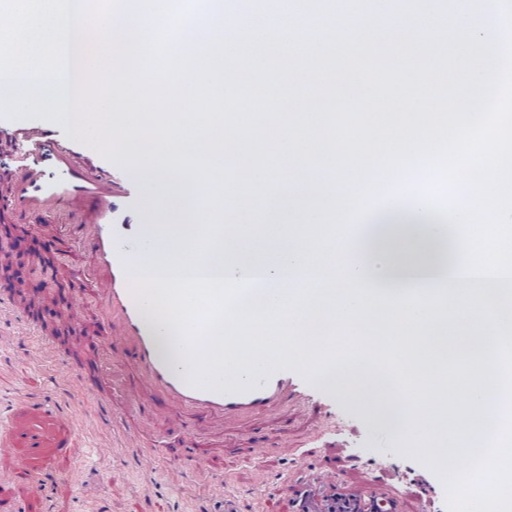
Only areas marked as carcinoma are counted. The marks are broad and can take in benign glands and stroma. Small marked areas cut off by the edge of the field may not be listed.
Prostate needle biopsy, H&E, 10×.
Prostatic adenocarcinoma, Gleason pattern 4 in under 5% of the tissue.
Cribriform pattern: absent.